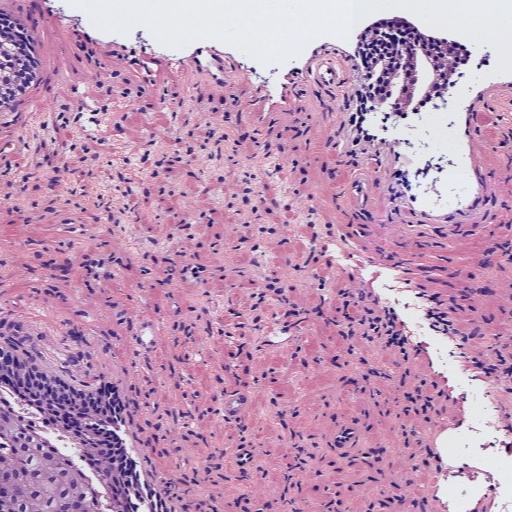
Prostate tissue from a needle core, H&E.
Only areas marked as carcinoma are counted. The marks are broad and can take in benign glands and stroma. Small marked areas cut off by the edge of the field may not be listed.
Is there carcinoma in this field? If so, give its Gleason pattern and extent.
Benign prostatic tissue; no carcinoma.